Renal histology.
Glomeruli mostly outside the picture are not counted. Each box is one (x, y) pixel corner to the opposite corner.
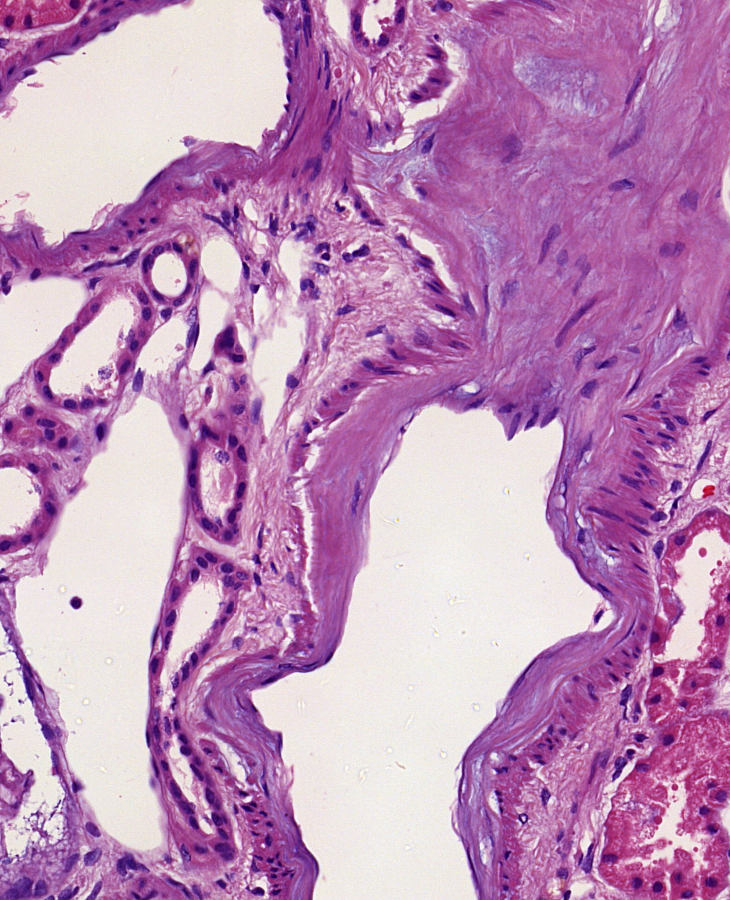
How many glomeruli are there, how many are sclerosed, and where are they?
None lies fully inside this field.